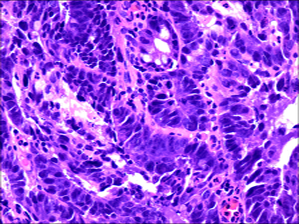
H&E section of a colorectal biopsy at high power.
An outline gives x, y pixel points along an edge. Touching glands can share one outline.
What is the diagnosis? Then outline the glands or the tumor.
Adenocarcinoma.
Tumor epithelium:
(0, 0) (0, 162) (15, 200) (38, 223) (219, 223) (214, 194) (193, 184) (213, 164) (206, 144) (153, 134) (110, 107) (113, 38) (99, 0)
(157, 18) (152, 20) (147, 28) (139, 31) (140, 56) (145, 61) (162, 64) (168, 58) (176, 58) (178, 44) (171, 25) (166, 20)
(154, 76) (147, 85) (151, 100) (149, 112) (169, 126) (182, 125) (188, 130) (203, 130) (208, 120) (201, 115) (206, 104) (200, 100) (198, 90) (184, 70) (176, 69) (168, 75)
(164, 0) (160, 9) (167, 11) (172, 16) (174, 22) (178, 23) (181, 26) (180, 32) (184, 39) (184, 45) (181, 54) (181, 62) (184, 63) (186, 61) (186, 56) (191, 51) (196, 49) (198, 45) (202, 42) (202, 33) (197, 29) (196, 23) (192, 19) (181, 0)
(186, 0) (237, 32) (232, 49) (216, 32) (207, 36) (193, 77) (215, 62) (222, 84) (238, 90) (220, 103) (229, 111) (218, 123) (235, 179) (257, 183) (246, 207) (257, 223) (298, 223) (298, 0)